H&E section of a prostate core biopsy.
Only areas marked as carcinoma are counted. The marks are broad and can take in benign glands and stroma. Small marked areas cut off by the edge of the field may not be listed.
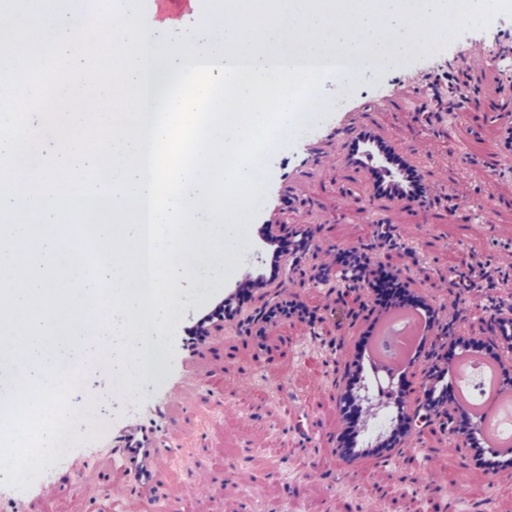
Benign prostatic tissue; no carcinoma.